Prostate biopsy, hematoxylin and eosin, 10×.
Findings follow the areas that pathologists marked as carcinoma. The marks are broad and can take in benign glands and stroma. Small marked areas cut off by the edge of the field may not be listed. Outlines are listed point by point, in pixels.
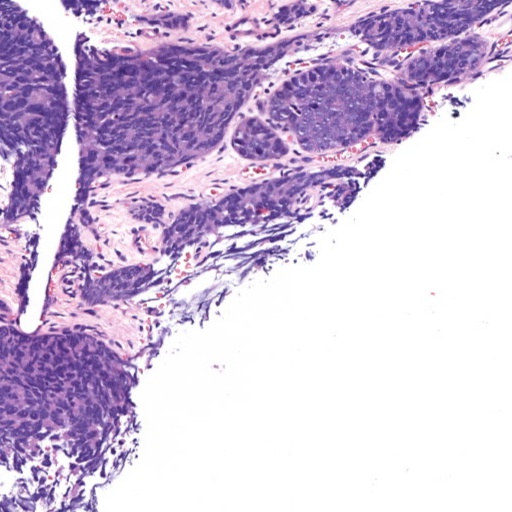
Adenocarcinoma, Gleason pattern 5 in about 60% of the tissue.
Pattern 5:
0,304 0,454 17,469 39,451 39,436 63,434 70,465 92,462 117,432 135,370 79,333 24,334
5,5 0,8 0,147 13,171 11,226 16,226 50,195 66,136 67,100 53,57 34,23
511,0 428,0 366,20 351,30 351,47 369,54 426,49 385,86 358,67 306,69 258,99 255,115 237,121 274,70 343,38 349,27 259,52 195,47 130,60 80,47 77,106 87,158 83,203 67,229 63,259 81,271 81,302 90,309 118,307 153,282 162,256 173,266 190,246 217,230 249,230 292,217 293,198 320,183 367,184 384,158 360,169 332,167 273,179 278,162 292,154 286,137 314,160 337,157 360,142 388,153 418,131 425,93 460,93 476,83 491,47 511,31 511,7 470,28 476,37 455,39 456,34; excluding 275,160 268,163 268,181 257,187 223,196 192,214 171,212 156,197 133,199 126,206 127,227 156,231 161,236 153,251 134,263 107,270 97,276 88,274 89,261 73,229 84,236 93,248 101,248 87,206 91,197 118,187 176,180 206,161 225,135 227,147 237,157 246,161